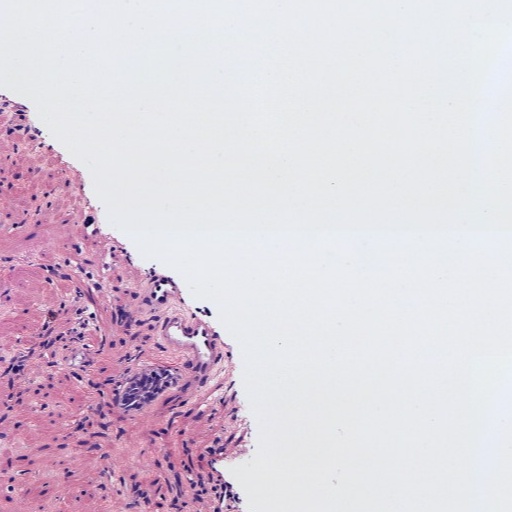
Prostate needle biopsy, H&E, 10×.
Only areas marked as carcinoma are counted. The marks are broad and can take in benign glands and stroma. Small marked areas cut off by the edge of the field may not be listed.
No carcinoma. Benign prostate.